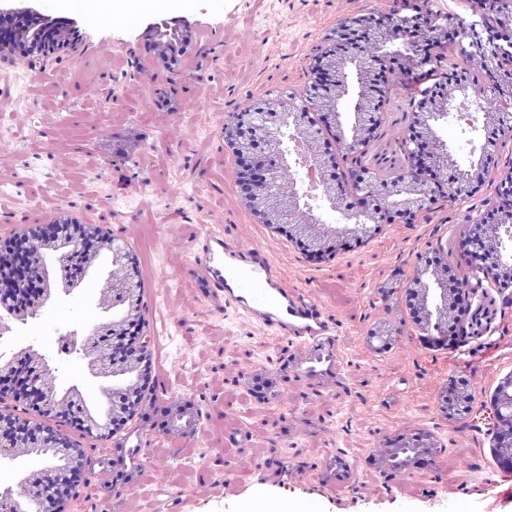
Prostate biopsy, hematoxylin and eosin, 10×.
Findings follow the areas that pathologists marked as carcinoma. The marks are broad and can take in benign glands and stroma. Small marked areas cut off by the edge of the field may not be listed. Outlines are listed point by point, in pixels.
Diagnosis: adenocarcinoma
Gleason pattern 3: about 70% of the tissue
Pattern 3:
(149, 20) (87, 111) (167, 306) (149, 431) (240, 480) (511, 489) (511, 0) (314, 0) (254, 93) (180, 13)